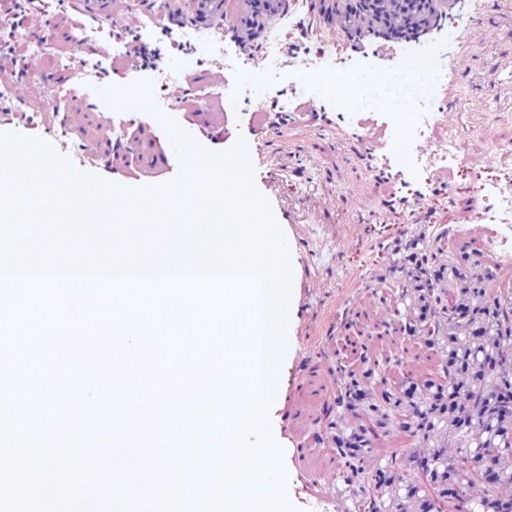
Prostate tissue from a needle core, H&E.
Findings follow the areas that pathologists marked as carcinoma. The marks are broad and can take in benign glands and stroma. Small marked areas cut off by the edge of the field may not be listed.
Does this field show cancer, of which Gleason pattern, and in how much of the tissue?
Yes: prostatic adenocarcinoma, Gleason pattern 4.
Pattern 4 in about 25% of the tissue.
Cribriform pattern: absent.